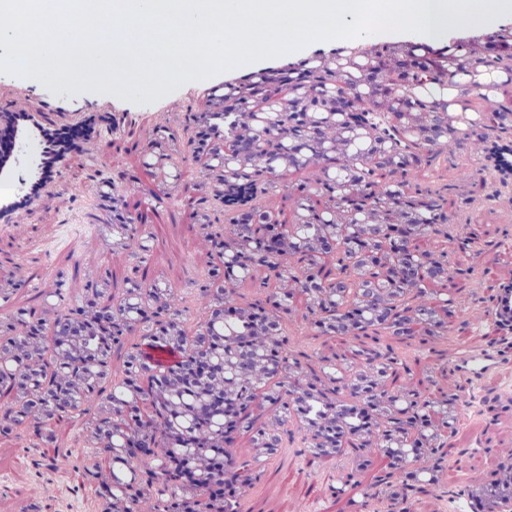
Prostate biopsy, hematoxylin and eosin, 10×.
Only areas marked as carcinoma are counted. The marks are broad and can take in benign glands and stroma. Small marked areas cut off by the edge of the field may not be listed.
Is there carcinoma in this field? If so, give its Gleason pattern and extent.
Yes: adenocarcinoma, Gleason pattern 4.
Pattern 4 in about 85% of the tissue.
No cribriform glands.